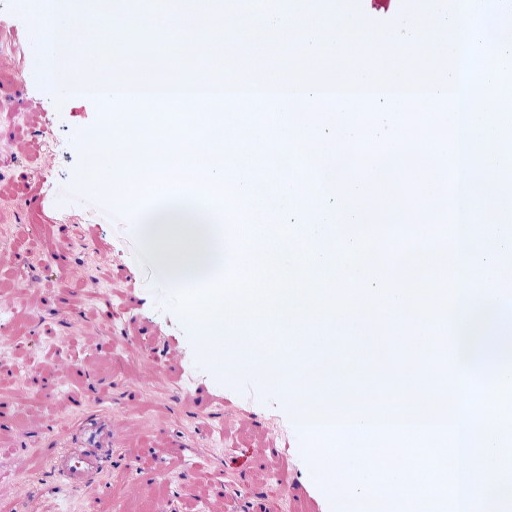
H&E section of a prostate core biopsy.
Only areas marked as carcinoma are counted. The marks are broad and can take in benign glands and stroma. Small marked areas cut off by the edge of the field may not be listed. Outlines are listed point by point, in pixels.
Benign prostatic tissue; no carcinoma.